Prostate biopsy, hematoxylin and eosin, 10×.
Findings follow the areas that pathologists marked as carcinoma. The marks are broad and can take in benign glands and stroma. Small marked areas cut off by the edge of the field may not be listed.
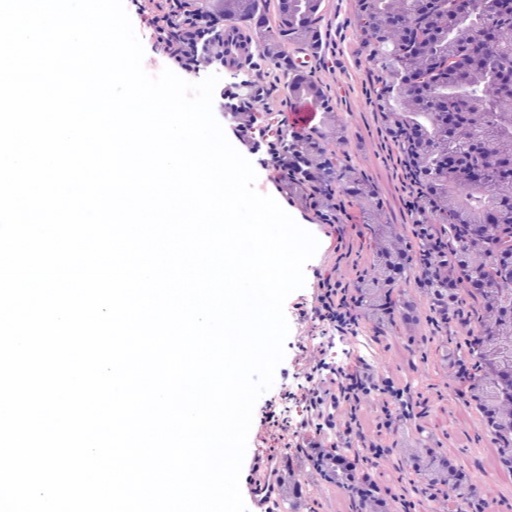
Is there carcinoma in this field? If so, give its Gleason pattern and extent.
Yes: adenocarcinoma, Gleason pattern 4.
Pattern 4 in nearly all of the tissue.